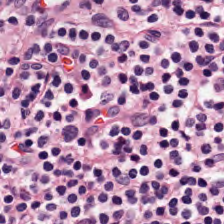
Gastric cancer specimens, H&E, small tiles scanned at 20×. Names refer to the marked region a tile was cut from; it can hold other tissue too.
Tissue class: lymphocyte aggregate.
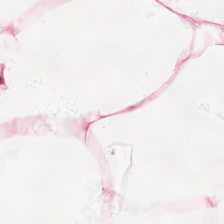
Tissue class: adipose tissue.
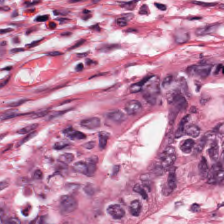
Tissue class: tumor epithelium.
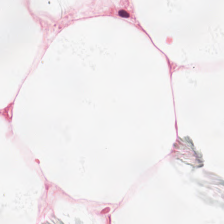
Tissue class: adipose tissue.
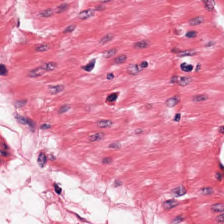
Tissue class: smooth muscle.
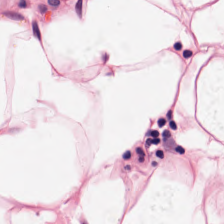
Tissue class: adipose tissue.